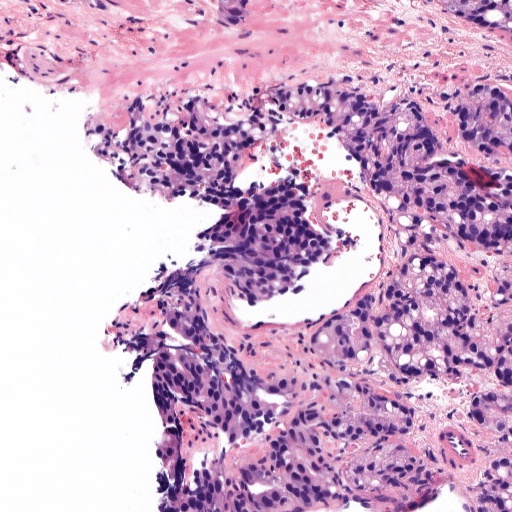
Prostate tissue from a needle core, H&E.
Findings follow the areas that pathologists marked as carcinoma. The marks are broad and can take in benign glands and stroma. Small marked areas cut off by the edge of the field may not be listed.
Diagnosis: prostatic adenocarcinoma
Gleason pattern 4: about 20% of the tissue